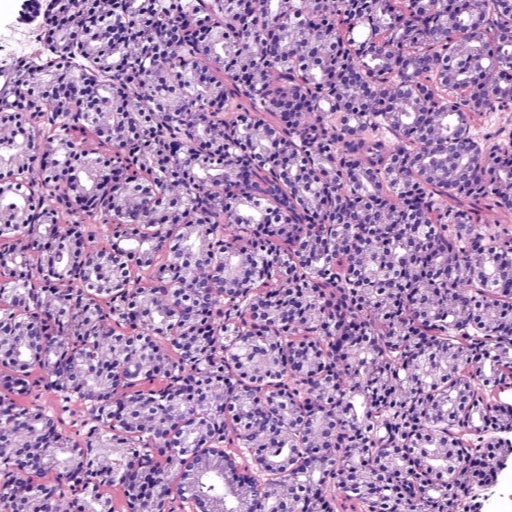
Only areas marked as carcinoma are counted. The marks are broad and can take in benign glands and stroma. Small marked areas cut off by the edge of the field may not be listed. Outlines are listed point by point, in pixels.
Prostate biopsy, hematoxylin and eosin, 10×.
Adenocarcinoma, Gleason pattern 4 in nearly all of the tissue.
Pattern 4:
74,0 0,88 0,511 434,511 511,413 511,0